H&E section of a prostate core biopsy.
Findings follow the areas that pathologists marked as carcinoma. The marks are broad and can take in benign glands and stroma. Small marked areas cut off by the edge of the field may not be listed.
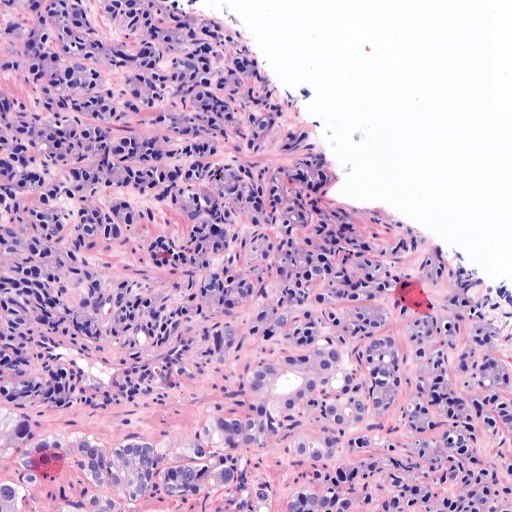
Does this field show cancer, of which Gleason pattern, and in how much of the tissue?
Yes: adenocarcinoma of the prostate, Gleason pattern 5.
Pattern 5 in about 50% of the tissue.